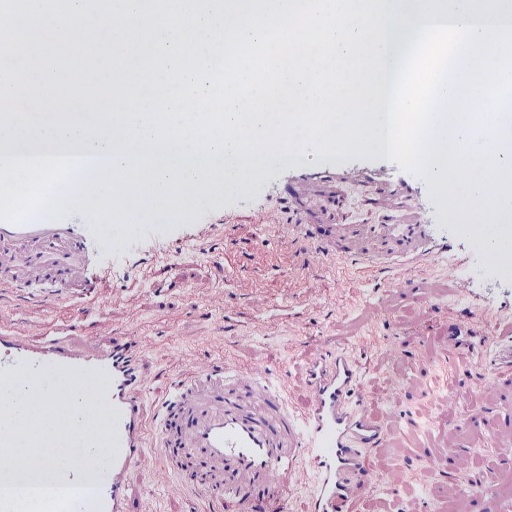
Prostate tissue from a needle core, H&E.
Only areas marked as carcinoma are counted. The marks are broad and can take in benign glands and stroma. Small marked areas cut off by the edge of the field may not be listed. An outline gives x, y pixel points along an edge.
No carcinoma. Benign prostate.